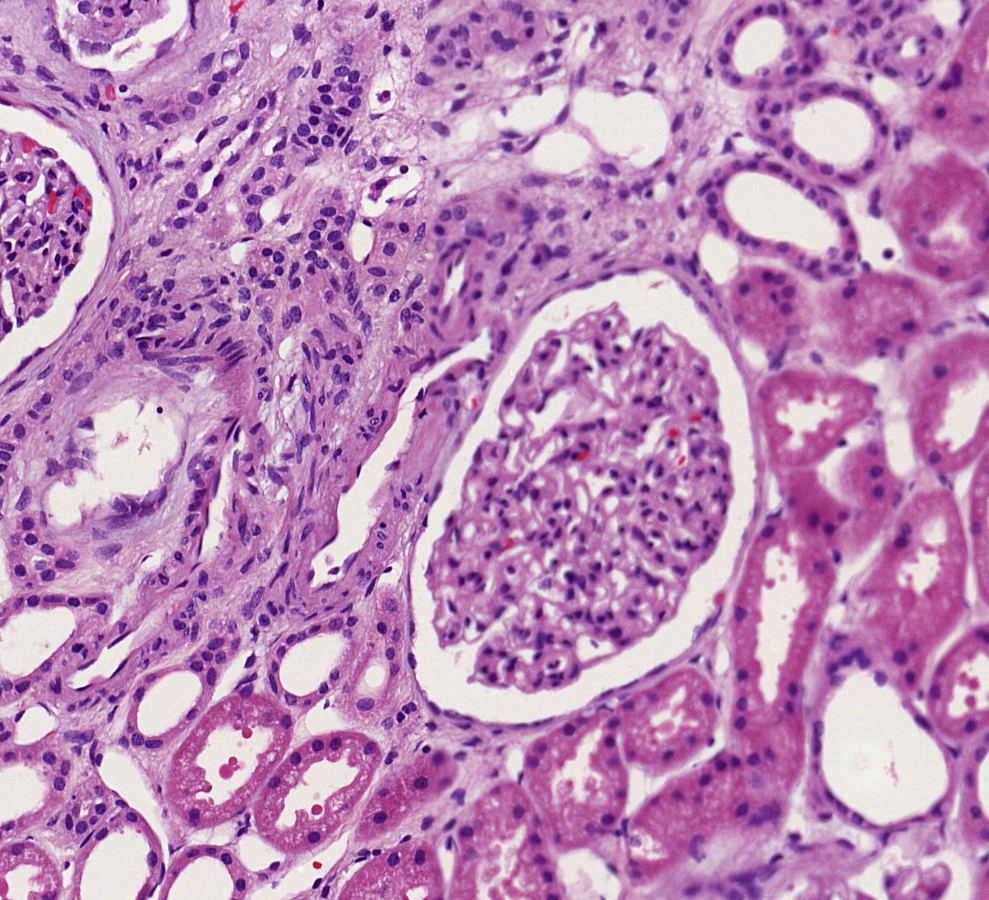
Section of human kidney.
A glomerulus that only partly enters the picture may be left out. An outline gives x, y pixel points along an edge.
2 glomeruli, none sclerotic.
Non-sclerosed:
- (1, 83) (0, 387) (32, 373) (115, 290) (127, 232) (121, 173) (81, 130) (cut by the edge)
- (632, 250) (580, 256) (497, 342) (399, 561) (393, 683) (496, 745) (714, 641) (768, 534) (774, 413) (742, 299)